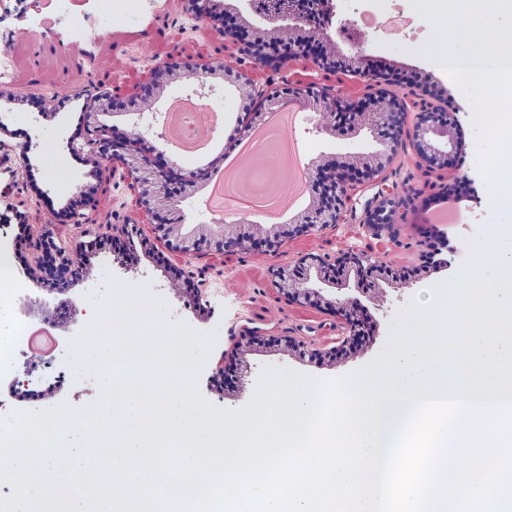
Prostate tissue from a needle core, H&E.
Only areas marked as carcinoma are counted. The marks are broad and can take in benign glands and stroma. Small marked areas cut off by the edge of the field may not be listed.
No carcinoma. Benign prostate.